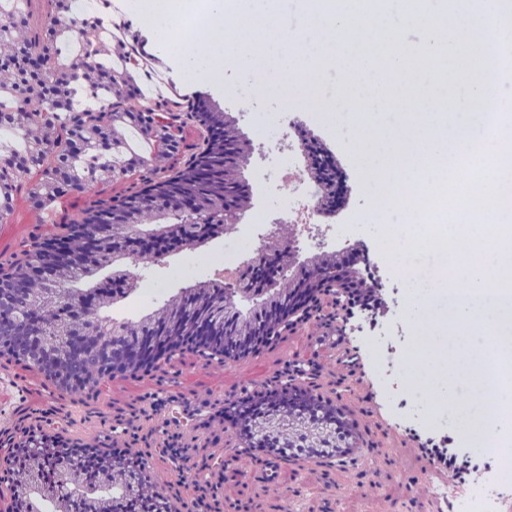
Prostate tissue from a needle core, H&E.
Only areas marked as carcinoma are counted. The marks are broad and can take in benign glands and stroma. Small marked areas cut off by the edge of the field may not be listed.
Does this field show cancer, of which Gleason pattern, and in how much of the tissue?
Yes: prostatic adenocarcinoma, Gleason pattern 4.
Pattern 4 in about 20% of the tissue.